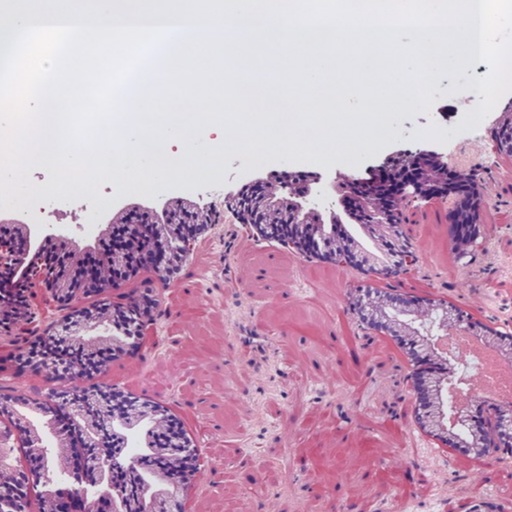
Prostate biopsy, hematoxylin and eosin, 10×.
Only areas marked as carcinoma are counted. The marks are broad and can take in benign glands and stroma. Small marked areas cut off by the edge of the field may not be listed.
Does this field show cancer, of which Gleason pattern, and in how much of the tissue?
Yes: adenocarcinoma, Gleason pattern 4.
Pattern 4 in about 10% of the tissue.
No cribriform glands.